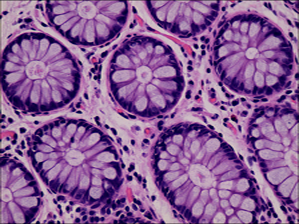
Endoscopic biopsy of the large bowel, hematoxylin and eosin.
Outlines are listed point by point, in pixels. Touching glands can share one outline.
Glands:
28,32 5,48 0,59 0,85 14,108 33,115 69,102 78,90 79,75 75,60 64,46 45,34
0,157 0,223 31,223 39,211 42,193 22,164 5,155
38,129 28,155 52,191 88,201 102,214 114,208 122,178 111,138 83,119 60,117
46,12 57,30 77,44 104,44 118,32 126,18 126,0 47,0
126,39 111,60 110,84 115,99 134,115 157,115 172,107 183,90 183,76 171,49 145,36
145,0 158,24 179,37 194,35 210,24 217,15 219,1
157,141 151,162 155,182 186,223 260,223 253,173 211,125 179,123
235,16 215,39 213,63 221,80 238,93 270,94 290,73 291,45 263,18 253,14
260,106 253,112 246,141 274,193 298,212 298,112
Diagnosis: normal mucosa.